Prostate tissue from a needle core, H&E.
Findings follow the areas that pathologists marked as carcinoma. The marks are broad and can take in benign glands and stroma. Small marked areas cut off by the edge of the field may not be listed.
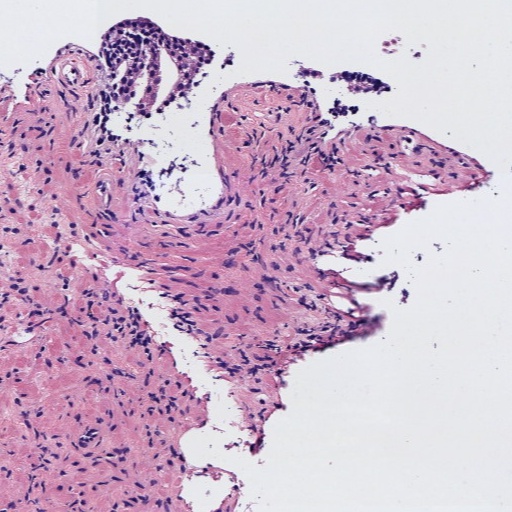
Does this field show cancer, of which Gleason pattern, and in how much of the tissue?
No carcinoma. Benign prostate.